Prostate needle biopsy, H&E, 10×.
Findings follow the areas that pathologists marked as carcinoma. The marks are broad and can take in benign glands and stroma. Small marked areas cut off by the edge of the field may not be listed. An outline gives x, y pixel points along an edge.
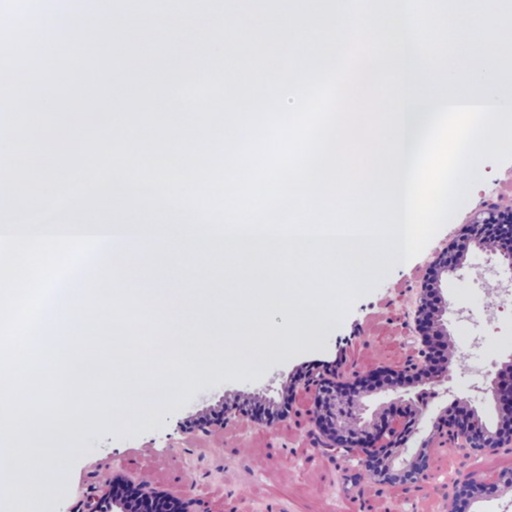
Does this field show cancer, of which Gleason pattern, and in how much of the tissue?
No carcinoma. Benign prostate.